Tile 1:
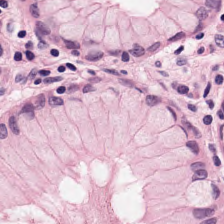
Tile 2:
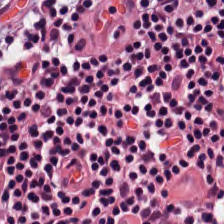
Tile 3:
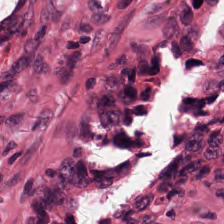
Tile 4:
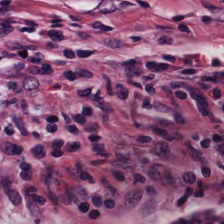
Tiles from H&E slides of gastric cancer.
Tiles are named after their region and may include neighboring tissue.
Tile 1: normal gastric mucosa.
Tile 2: lymphocyte aggregate.
Tile 3: tumor epithelium.
Tile 4: stroma.